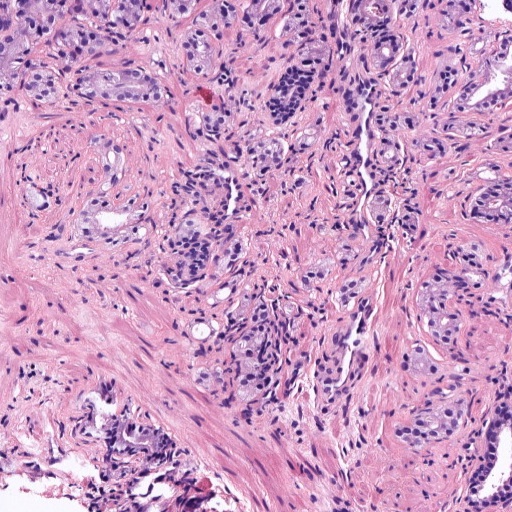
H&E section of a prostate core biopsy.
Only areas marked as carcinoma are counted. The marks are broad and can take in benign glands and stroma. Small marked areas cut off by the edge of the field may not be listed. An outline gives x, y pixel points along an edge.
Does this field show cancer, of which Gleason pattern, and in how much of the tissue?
Yes: adenocarcinoma, Gleason patterns 4 and 3.
Pattern 4 in about 10% and pattern 3 in under 5% of the tissue.
No cribriform glands.
Pattern 4:
(0, 96) (16, 93) (26, 60) (45, 40) (66, 65) (121, 46) (144, 21) (145, 0) (21, 0) (13, 27) (0, 37)
(511, 247) (494, 249) (479, 241) (463, 241) (452, 252) (453, 266) (431, 268) (430, 274) (413, 286) (411, 319) (420, 335) (401, 347) (398, 365) (404, 377) (429, 385) (411, 410) (407, 423) (386, 428) (387, 437) (408, 452) (421, 453) (426, 446) (448, 443) (465, 428) (472, 391) (455, 358) (455, 345) (463, 322) (460, 316) (448, 312) (445, 305) (458, 293) (475, 293) (483, 287) (507, 290) (511, 285)
Pattern 3:
(151, 207) (146, 203) (141, 204) (140, 207) (138, 206) (139, 202) (137, 201) (140, 200) (138, 194) (130, 194) (120, 204) (109, 203) (95, 197) (83, 201) (76, 208) (72, 228) (75, 234) (91, 241) (91, 243) (106, 241) (109, 246) (115, 247) (117, 250) (117, 247) (130, 244) (139, 236) (138, 226) (149, 216)